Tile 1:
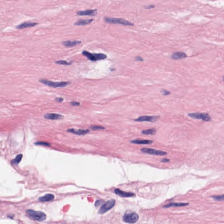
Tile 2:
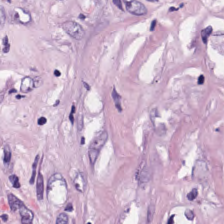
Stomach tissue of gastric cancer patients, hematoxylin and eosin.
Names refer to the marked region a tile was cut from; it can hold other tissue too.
Tile 1: muscle.
Tile 2: stroma.